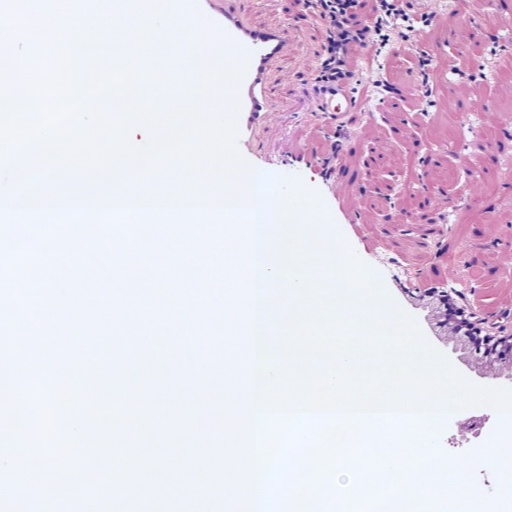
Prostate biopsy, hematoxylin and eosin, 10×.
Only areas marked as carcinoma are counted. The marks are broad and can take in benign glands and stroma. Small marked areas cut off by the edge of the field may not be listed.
Benign prostatic tissue; no carcinoma.